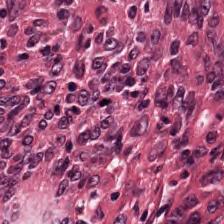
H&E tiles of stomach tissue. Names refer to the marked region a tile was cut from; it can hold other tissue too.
Tissue class: tumor epithelium.